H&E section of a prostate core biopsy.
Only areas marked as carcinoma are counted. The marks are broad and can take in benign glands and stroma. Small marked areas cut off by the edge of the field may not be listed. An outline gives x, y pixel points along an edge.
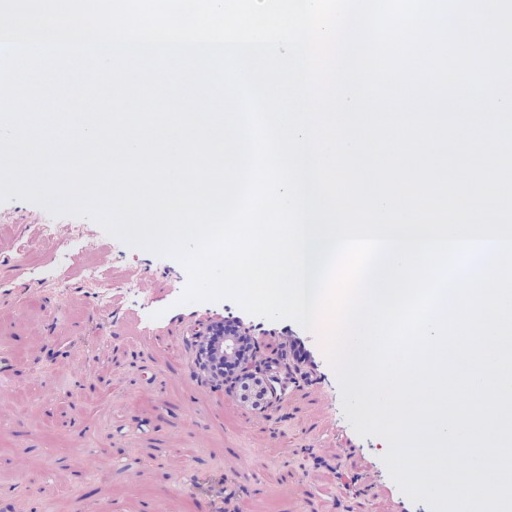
No carcinoma. Benign prostate.